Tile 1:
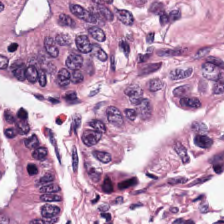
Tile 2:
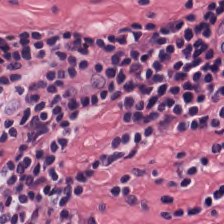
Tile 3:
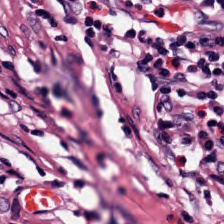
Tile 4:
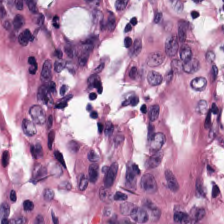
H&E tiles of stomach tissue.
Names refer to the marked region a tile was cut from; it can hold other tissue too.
Tile 1: tumor epithelium.
Tile 2: lymphocyte aggregate.
Tile 3: stroma.
Tile 4: tumor epithelium.